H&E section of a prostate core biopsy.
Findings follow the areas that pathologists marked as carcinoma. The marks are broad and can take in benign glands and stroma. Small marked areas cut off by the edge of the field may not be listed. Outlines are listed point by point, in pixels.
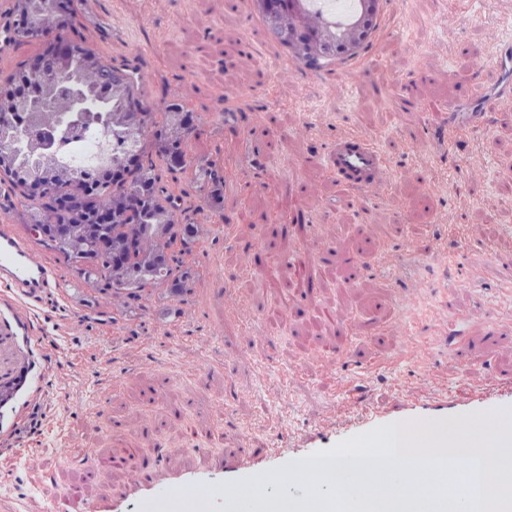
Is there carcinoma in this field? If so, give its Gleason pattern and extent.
Yes: adenocarcinoma, Gleason patterns 4 and 3.
Pattern 4 in about 20% and pattern 3 in under 5% of the tissue.
Cribriform pattern: absent.
Pattern 4:
9,0 8,51 42,49 0,73 0,200 29,237 82,267 60,283 70,303 96,312 99,299 148,327 175,327 187,289 169,255 185,236 199,246 205,236 161,200 155,162 162,155 172,174 189,174 190,190 221,218 219,148 195,161 200,129 186,104 157,110 145,79 72,39 73,0
Pattern 3:
259,0 262,19 276,38 314,73 359,53 382,15 382,0 355,0 354,18 330,18 317,0